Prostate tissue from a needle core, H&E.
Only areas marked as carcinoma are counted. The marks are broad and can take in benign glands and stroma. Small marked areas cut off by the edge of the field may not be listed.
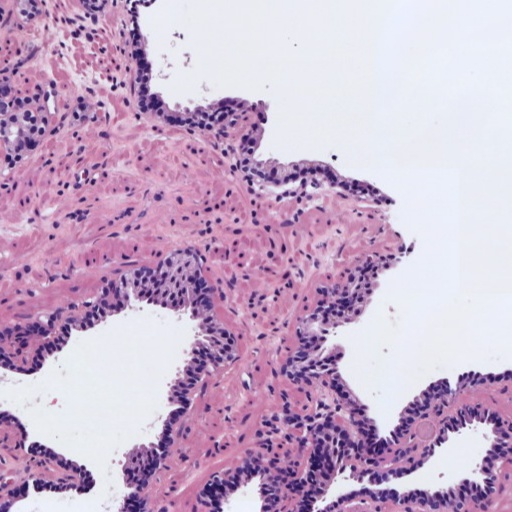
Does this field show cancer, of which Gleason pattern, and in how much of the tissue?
Yes: adenocarcinoma, Gleason pattern 4.
Pattern 4 in under 5% of the tissue.
Cribriform pattern: absent.